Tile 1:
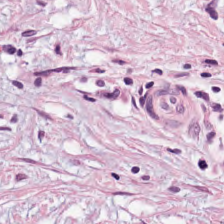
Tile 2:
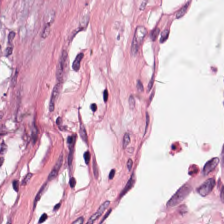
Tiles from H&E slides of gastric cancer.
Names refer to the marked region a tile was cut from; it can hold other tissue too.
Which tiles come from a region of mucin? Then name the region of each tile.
None of them.
Tile 1: stroma.
Tile 2: stroma.